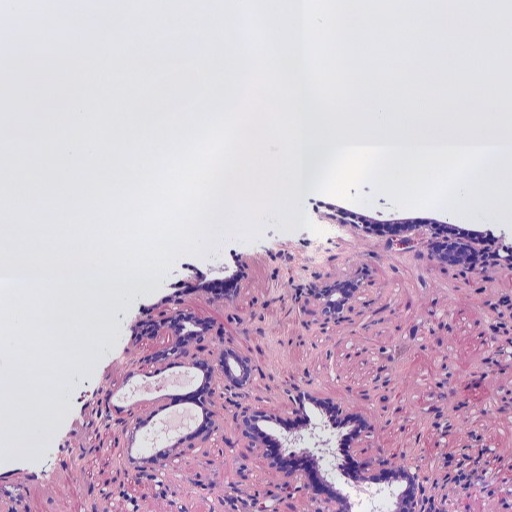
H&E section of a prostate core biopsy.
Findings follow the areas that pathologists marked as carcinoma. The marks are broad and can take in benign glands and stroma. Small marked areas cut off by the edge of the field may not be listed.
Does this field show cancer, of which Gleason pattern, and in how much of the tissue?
Benign prostatic tissue; no carcinoma.